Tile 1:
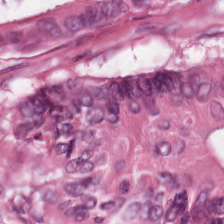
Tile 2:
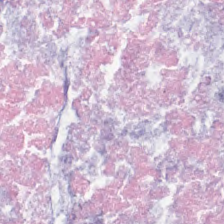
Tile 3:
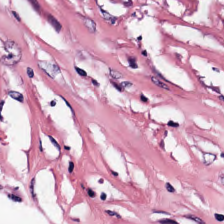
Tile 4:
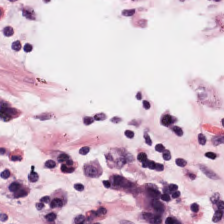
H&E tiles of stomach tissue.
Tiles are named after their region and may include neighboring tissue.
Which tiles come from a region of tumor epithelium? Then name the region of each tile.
Tile 1.
Tile 1: tumor epithelium.
Tile 2: debris.
Tile 3: stroma.
Tile 4: stroma.